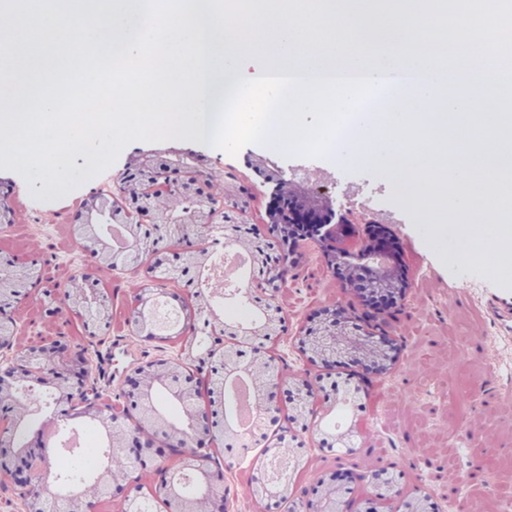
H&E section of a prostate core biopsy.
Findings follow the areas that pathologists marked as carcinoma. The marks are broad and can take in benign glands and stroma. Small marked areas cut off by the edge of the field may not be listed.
Prostatic adenocarcinoma, Gleason pattern 3 in about 80% of the tissue.